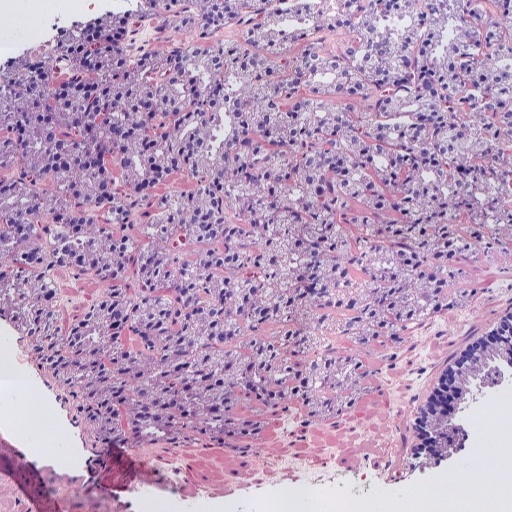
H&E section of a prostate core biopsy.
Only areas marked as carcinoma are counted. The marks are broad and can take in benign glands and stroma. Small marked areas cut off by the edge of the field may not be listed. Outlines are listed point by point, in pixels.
Adenocarcinoma of the prostate, Gleason pattern 5 in about 85% of the tissue.
Pattern 5:
(511, 0) (148, 1) (0, 74) (0, 313) (95, 450) (246, 459) (271, 421) (237, 397) (350, 416) (388, 393) (363, 356) (391, 368) (494, 293) (469, 284) (511, 261)